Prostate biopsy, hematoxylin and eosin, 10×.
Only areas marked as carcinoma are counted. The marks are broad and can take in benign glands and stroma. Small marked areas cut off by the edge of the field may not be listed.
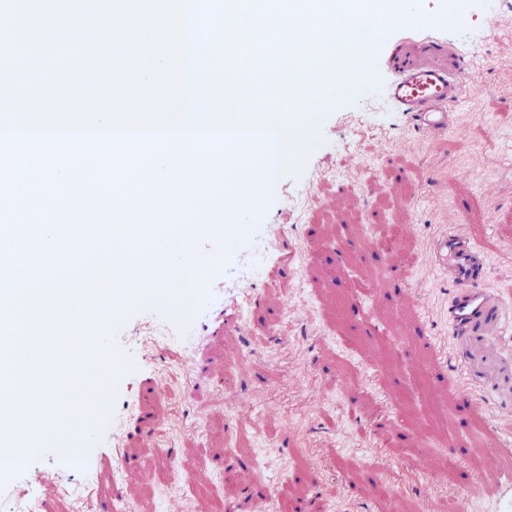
No carcinoma. Benign prostate.